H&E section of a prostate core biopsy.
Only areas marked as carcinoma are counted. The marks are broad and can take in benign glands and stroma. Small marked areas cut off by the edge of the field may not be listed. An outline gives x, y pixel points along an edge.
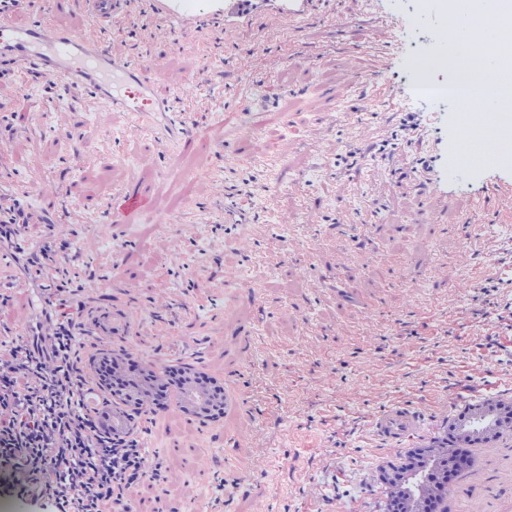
Adenocarcinoma of the prostate, Gleason pattern 3 in about 10% of the tissue.
Pattern 3:
(0, 227) (1, 246) (20, 288) (58, 319) (77, 351) (91, 362) (103, 391) (130, 407) (163, 405) (192, 411) (209, 434) (244, 447) (330, 460) (382, 511) (488, 511) (466, 503) (468, 486) (485, 476) (511, 430) (511, 403) (506, 397) (487, 390) (456, 392) (413, 430) (372, 448) (348, 448) (269, 430) (237, 416) (224, 401) (215, 379) (196, 359) (161, 347) (146, 332) (120, 328) (103, 335) (85, 322) (64, 287) (35, 258) (27, 242)